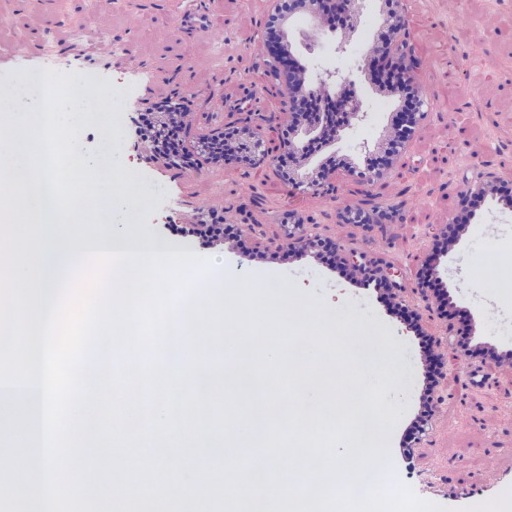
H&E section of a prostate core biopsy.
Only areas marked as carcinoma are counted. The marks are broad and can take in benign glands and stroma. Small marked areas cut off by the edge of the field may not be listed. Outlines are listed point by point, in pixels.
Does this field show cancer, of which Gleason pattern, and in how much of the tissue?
No carcinoma. Benign prostate.